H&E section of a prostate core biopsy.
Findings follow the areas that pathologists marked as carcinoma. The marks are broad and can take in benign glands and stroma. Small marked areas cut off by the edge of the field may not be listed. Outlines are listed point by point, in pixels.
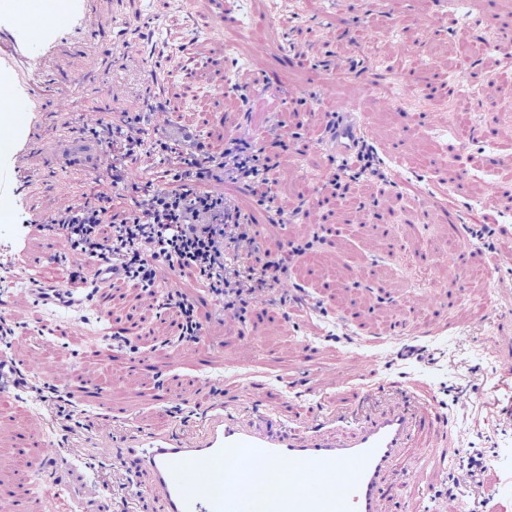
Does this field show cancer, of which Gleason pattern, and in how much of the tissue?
No carcinoma. Benign prostate.